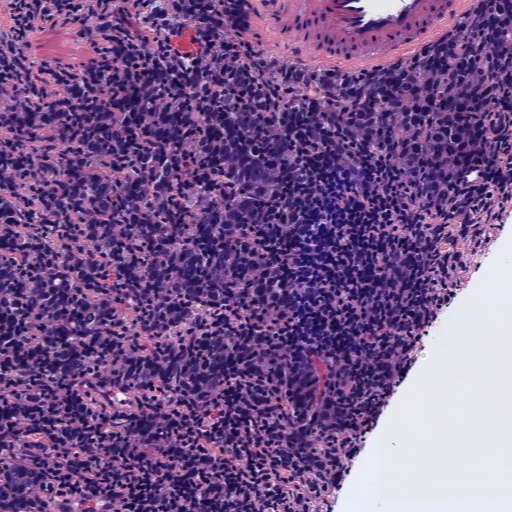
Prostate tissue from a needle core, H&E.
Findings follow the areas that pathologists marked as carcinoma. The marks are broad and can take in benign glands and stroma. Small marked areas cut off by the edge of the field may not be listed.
Diagnosis: adenocarcinoma of the prostate
Gleason pattern 5: nearly all of the tissue